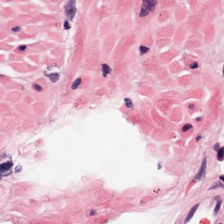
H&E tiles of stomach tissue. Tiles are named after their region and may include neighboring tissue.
Tissue class: muscle.
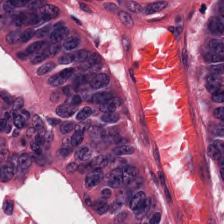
Tissue class: tumor epithelium.